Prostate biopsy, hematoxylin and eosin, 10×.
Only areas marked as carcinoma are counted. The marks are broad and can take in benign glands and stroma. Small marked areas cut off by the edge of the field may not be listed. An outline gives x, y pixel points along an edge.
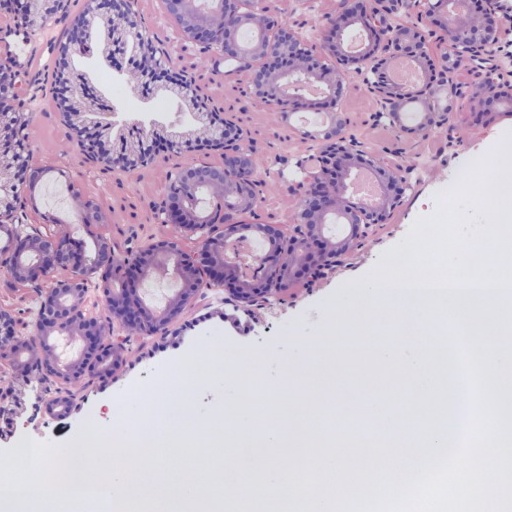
Adenocarcinoma, Gleason pattern 3 in about 75% of the tissue.
Pattern 3:
511,0 143,0 239,145 124,188 94,176 37,66 39,163 0,221 0,289 20,315 0,405 31,400 46,430 68,430 105,342 200,302 263,310 335,275 427,173 511,116